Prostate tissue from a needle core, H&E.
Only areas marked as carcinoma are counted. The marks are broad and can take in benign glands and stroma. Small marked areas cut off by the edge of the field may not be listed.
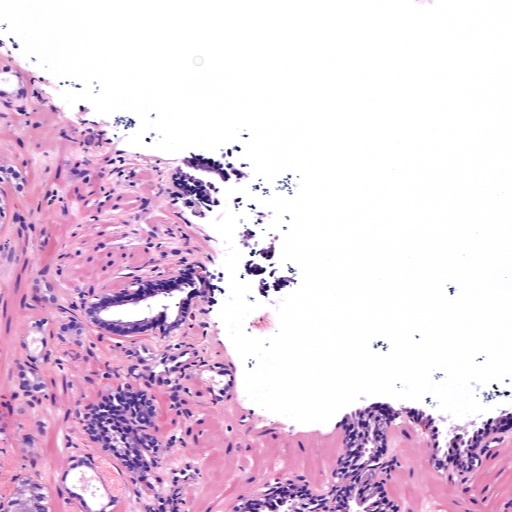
Diagnosis: adenocarcinoma
Gleason pattern 3: under 5% of the tissue